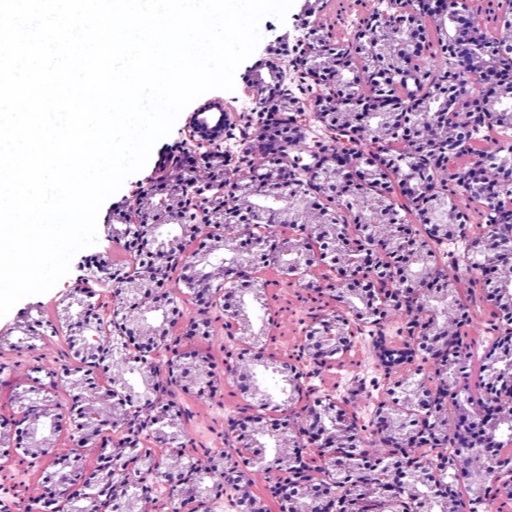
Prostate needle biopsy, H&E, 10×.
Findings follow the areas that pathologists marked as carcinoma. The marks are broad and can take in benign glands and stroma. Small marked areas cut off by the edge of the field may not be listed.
Diagnosis: prostatic adenocarcinoma
Gleason pattern 4: nearly all of the tissue